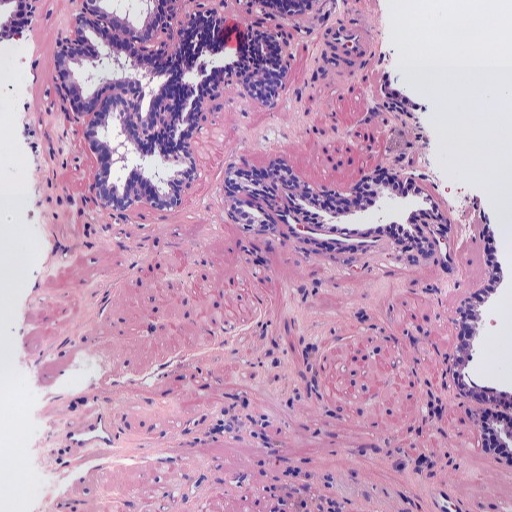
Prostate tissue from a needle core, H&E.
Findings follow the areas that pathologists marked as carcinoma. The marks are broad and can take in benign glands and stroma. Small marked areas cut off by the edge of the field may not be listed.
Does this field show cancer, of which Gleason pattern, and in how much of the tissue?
Benign prostatic tissue; no carcinoma.